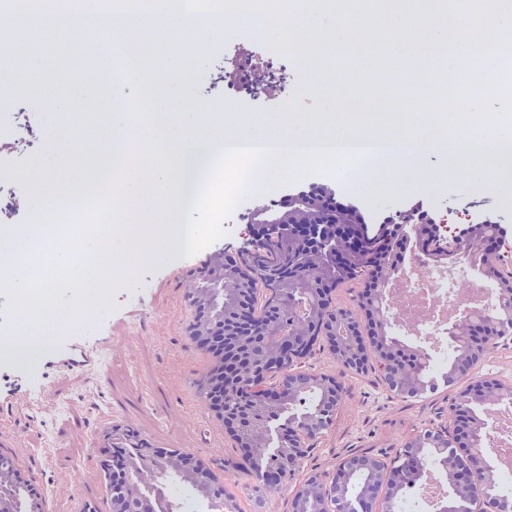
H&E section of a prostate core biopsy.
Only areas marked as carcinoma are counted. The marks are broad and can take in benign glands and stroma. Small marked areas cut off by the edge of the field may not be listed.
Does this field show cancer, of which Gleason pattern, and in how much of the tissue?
Yes: adenocarcinoma of the prostate, Gleason pattern 3.
Pattern 3 in about 90% of the tissue.